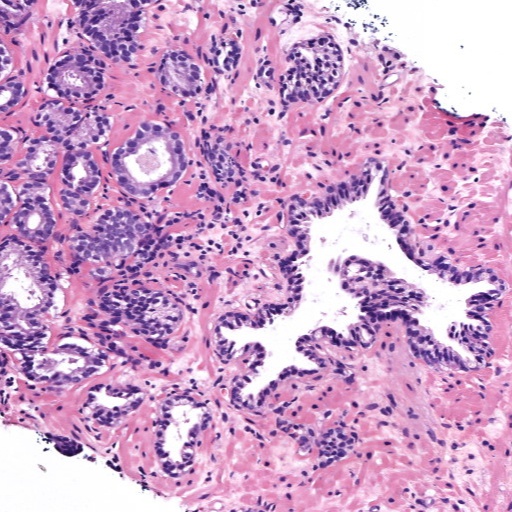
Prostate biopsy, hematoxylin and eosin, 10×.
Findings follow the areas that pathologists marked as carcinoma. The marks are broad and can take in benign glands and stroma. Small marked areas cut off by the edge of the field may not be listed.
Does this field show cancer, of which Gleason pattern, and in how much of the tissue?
Yes: adenocarcinoma of the prostate, Gleason pattern 3.
Pattern 3 in about 15% of the tissue.